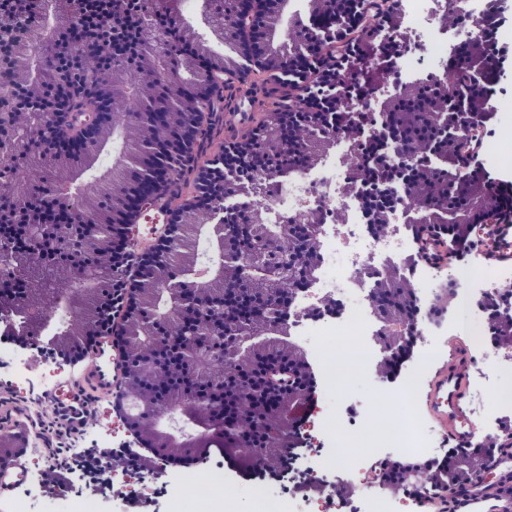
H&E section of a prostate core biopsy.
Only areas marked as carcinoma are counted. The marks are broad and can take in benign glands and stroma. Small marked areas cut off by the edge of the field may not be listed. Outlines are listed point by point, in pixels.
Adenocarcinoma, Gleason pattern 4 in about 60% of the tissue.
There is a cribriform component.
Pattern 4:
0,0 0,368 83,354 168,467 281,478 311,412 281,306 311,251 278,198 351,145 384,0